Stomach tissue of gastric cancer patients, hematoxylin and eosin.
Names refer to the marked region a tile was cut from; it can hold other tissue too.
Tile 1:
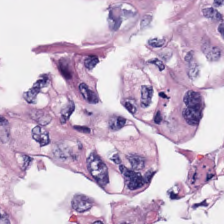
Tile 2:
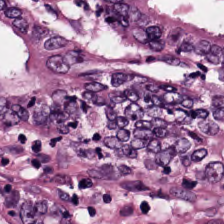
Tile 1: tumor epithelium.
Tile 2: tumor epithelium.